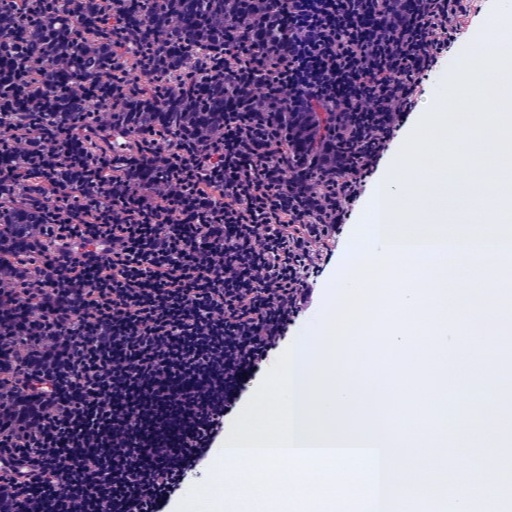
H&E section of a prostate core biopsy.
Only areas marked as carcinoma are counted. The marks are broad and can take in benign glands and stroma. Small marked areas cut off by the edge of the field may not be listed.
Adenocarcinoma of the prostate, Gleason pattern 5 in nearly all of the tissue.